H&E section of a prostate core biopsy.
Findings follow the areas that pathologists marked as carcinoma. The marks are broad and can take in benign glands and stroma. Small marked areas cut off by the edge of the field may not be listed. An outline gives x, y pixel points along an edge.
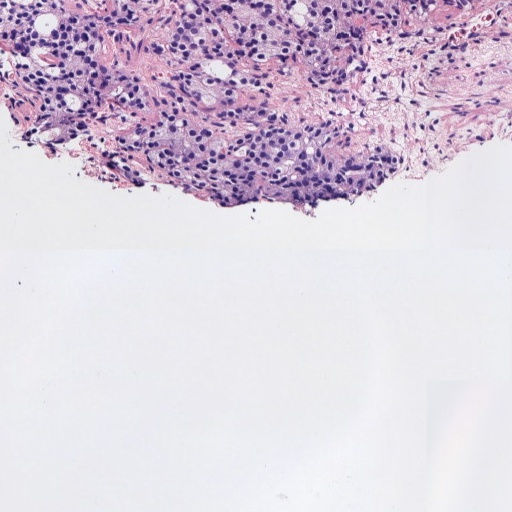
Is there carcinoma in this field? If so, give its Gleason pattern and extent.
Yes: prostatic adenocarcinoma, Gleason pattern 4.
Pattern 4 in about 75% of the tissue.
Cribriform pattern: absent.
Pattern 4:
(0, 89) (43, 128) (167, 166) (201, 158) (260, 202) (320, 202) (405, 163) (389, 35) (473, 25) (503, 0) (0, 0)